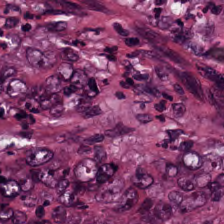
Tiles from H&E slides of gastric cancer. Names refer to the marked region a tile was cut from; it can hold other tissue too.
Region of tumor epithelium.
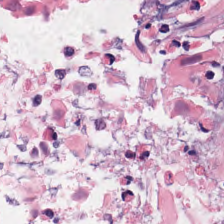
Region of debris.
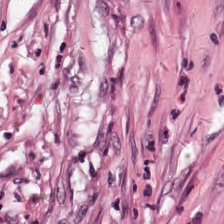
Region of stroma.
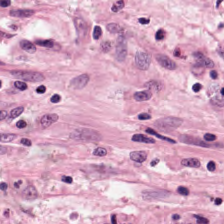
Region of stroma.